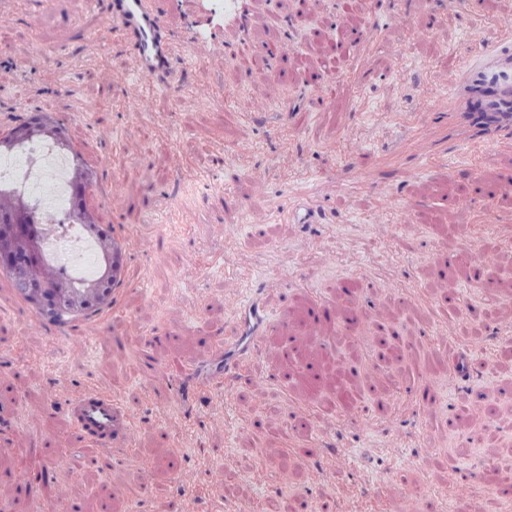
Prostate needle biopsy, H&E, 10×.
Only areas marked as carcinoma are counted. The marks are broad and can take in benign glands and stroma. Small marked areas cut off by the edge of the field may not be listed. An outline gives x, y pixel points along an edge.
Diagnosis: prostatic adenocarcinoma
Gleason pattern 3: about 5% of the tissue
Pattern 3:
31,110 0,128 0,154 22,155 17,184 0,167 0,248 20,294 47,323 65,329 109,303 126,256 117,236 89,215 88,191 100,183 55,119